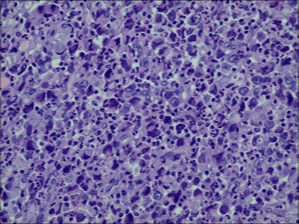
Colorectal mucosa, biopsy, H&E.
Diagnosis: colorectal adenocarcinoma.